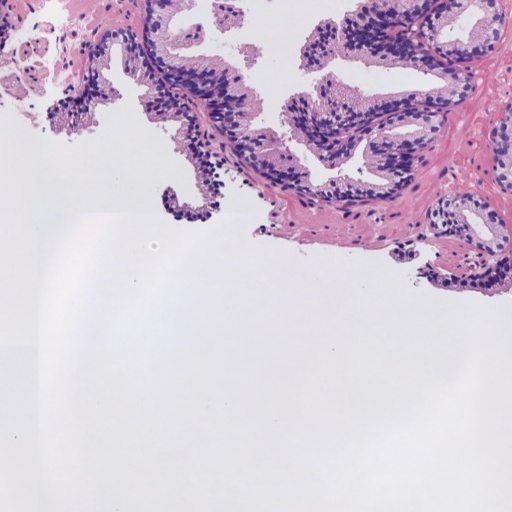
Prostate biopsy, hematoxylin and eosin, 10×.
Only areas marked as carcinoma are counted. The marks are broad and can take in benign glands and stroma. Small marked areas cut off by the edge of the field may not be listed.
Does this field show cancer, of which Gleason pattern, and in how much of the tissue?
No carcinoma. Benign prostate.